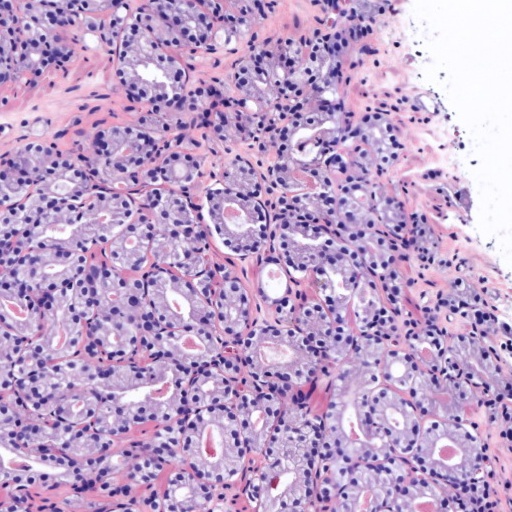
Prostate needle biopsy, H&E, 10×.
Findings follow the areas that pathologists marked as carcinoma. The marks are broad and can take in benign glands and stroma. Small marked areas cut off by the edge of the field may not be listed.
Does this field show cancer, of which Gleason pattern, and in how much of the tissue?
Yes: adenocarcinoma of the prostate, Gleason pattern 4.
Pattern 4 in nearly all of the tissue.
Cribriform pattern: absent.